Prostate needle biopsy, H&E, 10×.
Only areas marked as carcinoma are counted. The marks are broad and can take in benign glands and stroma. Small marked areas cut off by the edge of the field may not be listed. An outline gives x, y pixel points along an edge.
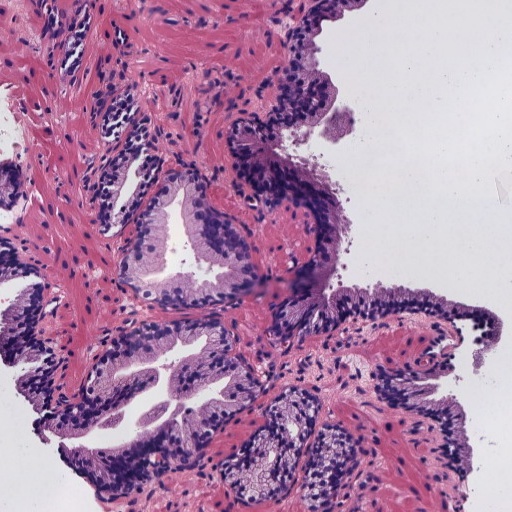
No carcinoma. Benign prostate.